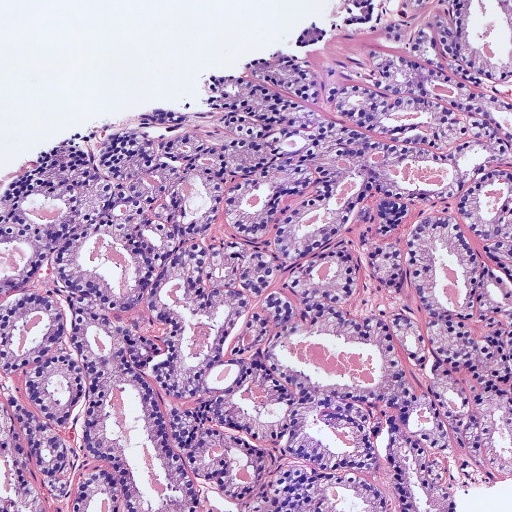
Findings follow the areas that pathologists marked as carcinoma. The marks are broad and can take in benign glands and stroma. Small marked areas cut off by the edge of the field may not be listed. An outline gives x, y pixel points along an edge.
Prostate biopsy, hematoxylin and eosin, 10×.
Adenocarcinoma of the prostate, Gleason pattern 3 in nearly all of the tissue.
Pattern 3:
(511, 0) (343, 0) (6, 180) (0, 511) (459, 511) (511, 483)